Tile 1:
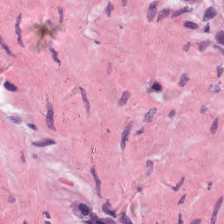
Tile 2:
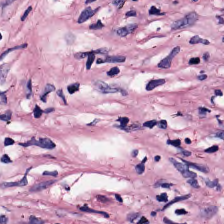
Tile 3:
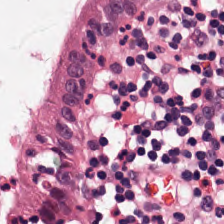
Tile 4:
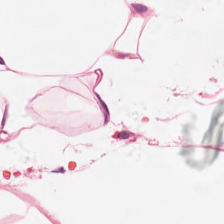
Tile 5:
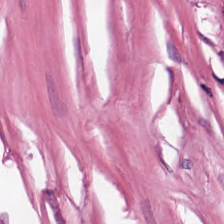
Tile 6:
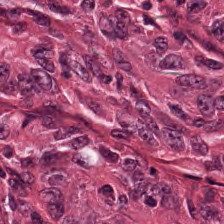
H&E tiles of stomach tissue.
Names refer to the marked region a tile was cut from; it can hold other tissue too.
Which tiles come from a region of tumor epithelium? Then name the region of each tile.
Tile 6.
Tile 1: muscle.
Tile 2: stroma.
Tile 3: lymphocyte aggregate.
Tile 4: adipose tissue.
Tile 5: muscle.
Tile 6: tumor epithelium.